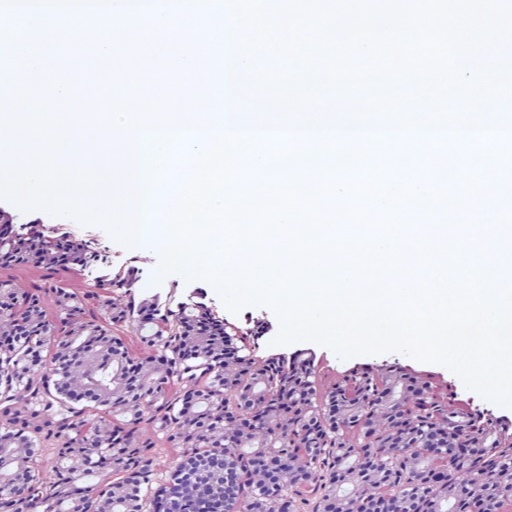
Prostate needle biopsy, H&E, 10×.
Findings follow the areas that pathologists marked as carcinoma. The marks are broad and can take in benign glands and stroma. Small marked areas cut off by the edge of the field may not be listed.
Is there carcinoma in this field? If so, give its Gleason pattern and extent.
Yes: adenocarcinoma of the prostate, Gleason pattern 4.
Pattern 4 in nearly all of the tissue.
No cribriform glands.